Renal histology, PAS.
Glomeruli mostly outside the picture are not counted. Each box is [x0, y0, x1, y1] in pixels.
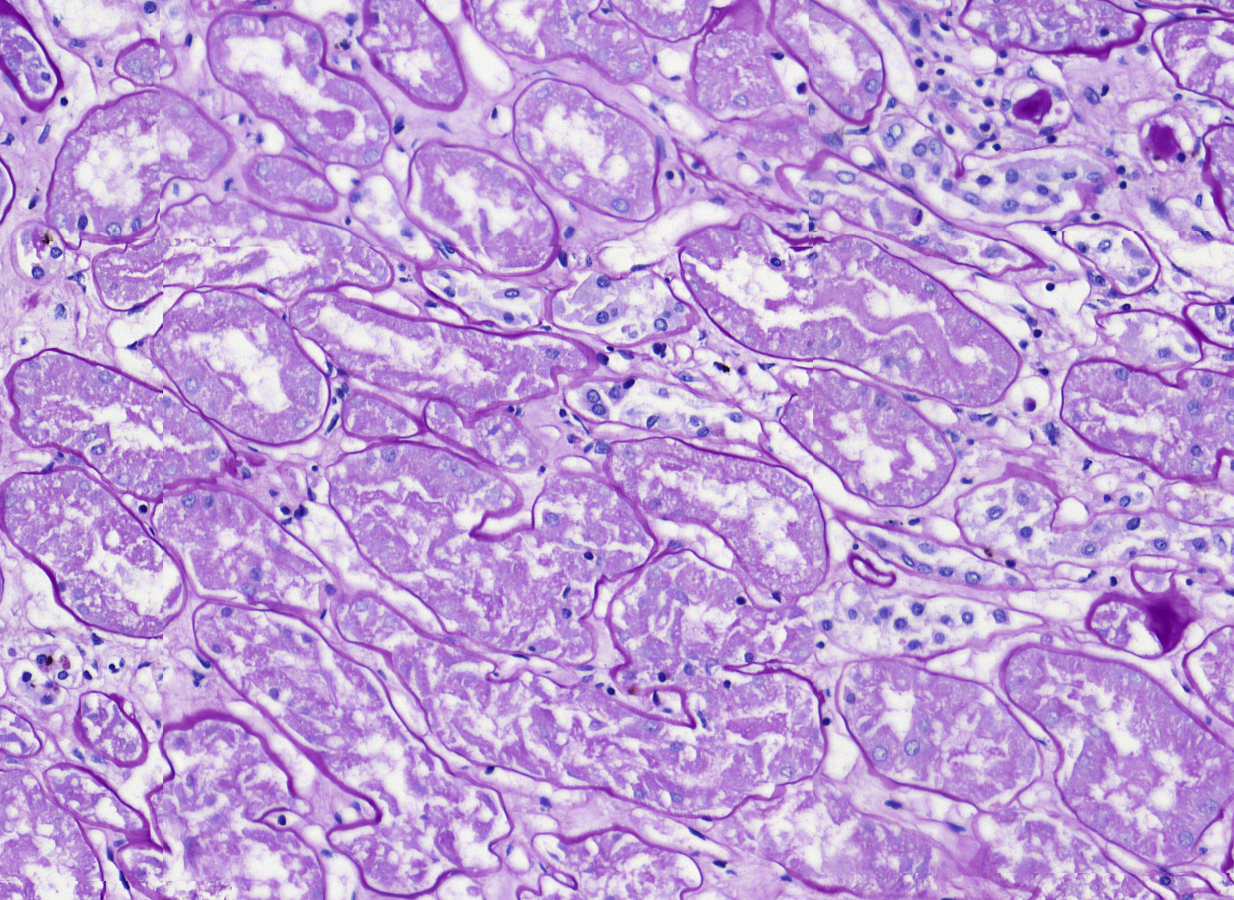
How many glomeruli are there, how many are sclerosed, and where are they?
This field holds no glomerulus.